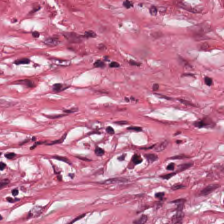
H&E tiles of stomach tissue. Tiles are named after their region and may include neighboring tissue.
Tissue class: stroma.
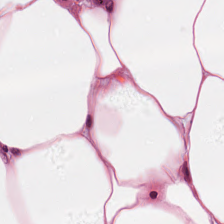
Tissue class: adipose tissue.
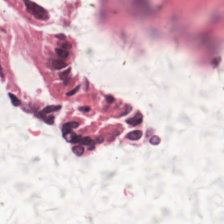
Tissue class: mucus.
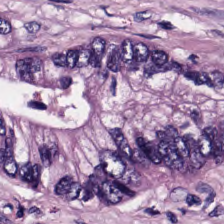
Tissue class: tumor epithelium.
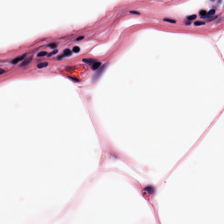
Tissue class: adipose tissue.
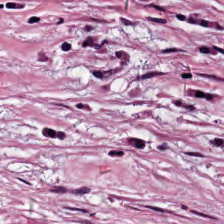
Tissue class: stroma.